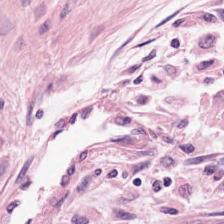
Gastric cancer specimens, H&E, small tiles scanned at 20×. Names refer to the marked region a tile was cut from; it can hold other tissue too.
Tissue class: stroma.
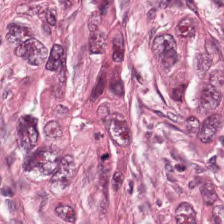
Tissue class: tumor epithelium.